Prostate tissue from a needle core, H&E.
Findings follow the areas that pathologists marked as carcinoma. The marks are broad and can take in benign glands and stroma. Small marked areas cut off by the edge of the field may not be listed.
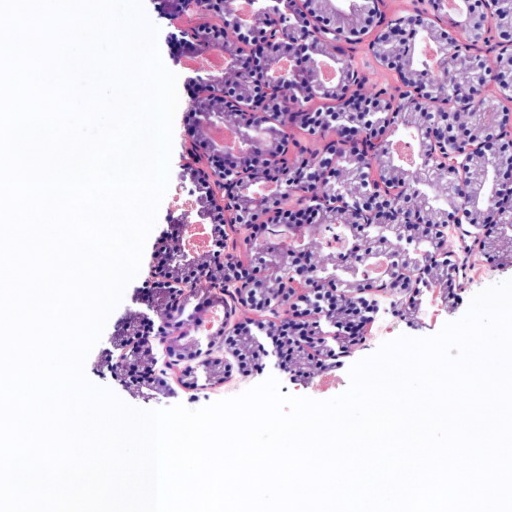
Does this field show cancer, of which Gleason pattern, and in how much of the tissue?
Yes: adenocarcinoma, Gleason pattern 4.
Pattern 4 in about 90% of the tissue.